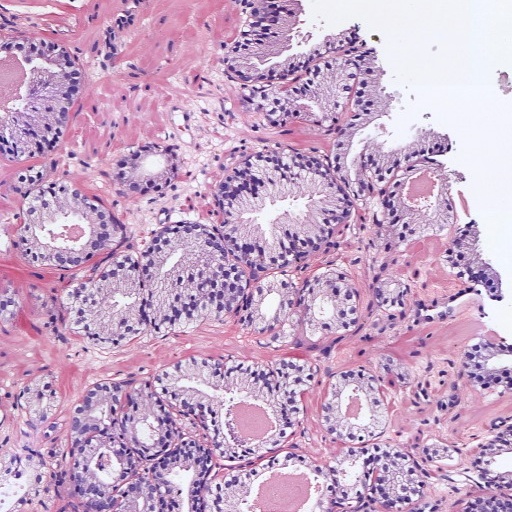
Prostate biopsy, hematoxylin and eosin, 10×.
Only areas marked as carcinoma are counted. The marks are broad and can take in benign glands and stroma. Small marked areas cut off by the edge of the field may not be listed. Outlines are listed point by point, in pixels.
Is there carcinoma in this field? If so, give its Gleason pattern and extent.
Yes: prostatic adenocarcinoma, Gleason pattern 3.
Pattern 3 in nearly all of the tissue.
Pattern 3:
0,0 0,511 511,511 504,276 433,114 387,143 382,37 313,32 306,0